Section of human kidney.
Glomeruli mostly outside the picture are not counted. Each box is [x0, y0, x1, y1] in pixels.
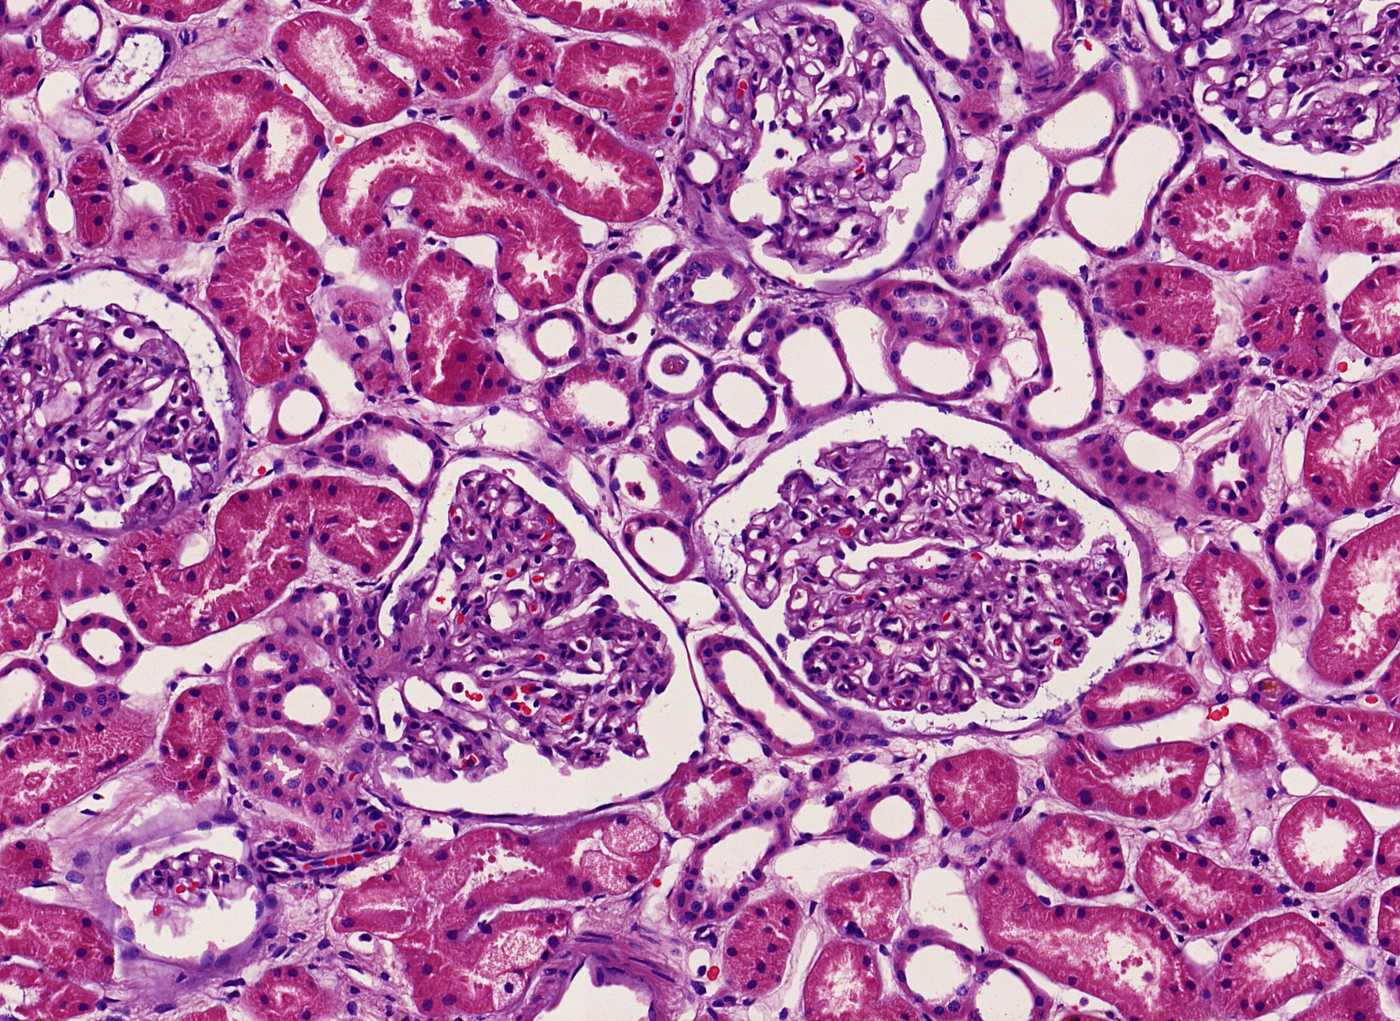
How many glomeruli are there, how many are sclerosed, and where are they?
5 glomeruli, none sclerosed.
Normal:
- [0, 254, 257, 562] (cut by the edge)
- [346, 449, 723, 850]
- [664, 0, 962, 302] (cut by the edge)
- [708, 391, 1158, 738]
- [1171, 0, 1399, 198] (cut by the edge)